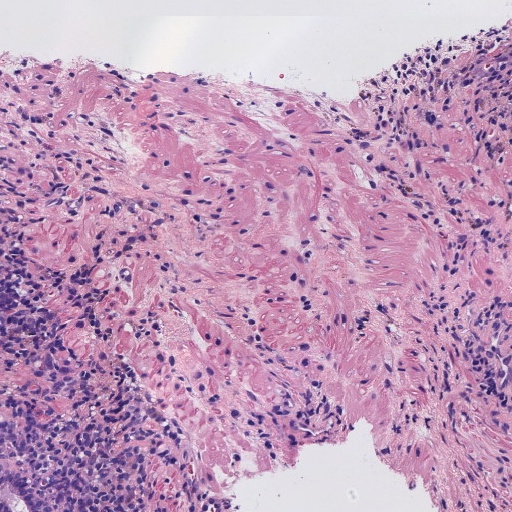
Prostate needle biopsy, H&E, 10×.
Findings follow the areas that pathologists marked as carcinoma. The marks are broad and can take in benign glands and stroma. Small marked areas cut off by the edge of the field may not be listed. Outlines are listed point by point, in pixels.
Benign prostatic tissue; no carcinoma.